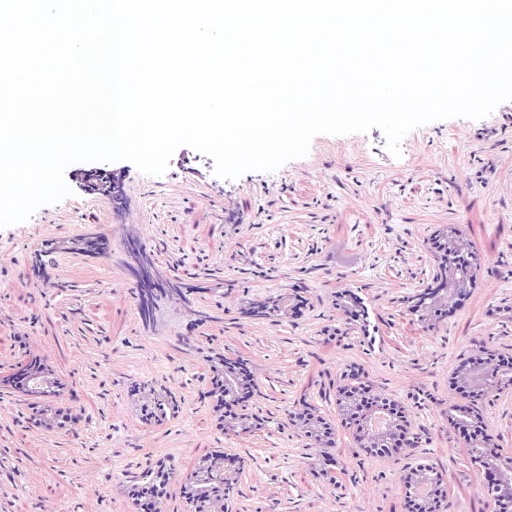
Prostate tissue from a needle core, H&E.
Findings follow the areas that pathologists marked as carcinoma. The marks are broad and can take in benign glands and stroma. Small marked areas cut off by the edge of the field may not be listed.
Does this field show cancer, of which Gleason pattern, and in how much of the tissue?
Yes: adenocarcinoma, Gleason patterns 4 and 3.
Pattern 4 in about 55% and pattern 3 in under 5% of the tissue.
Cribriform pattern: absent.